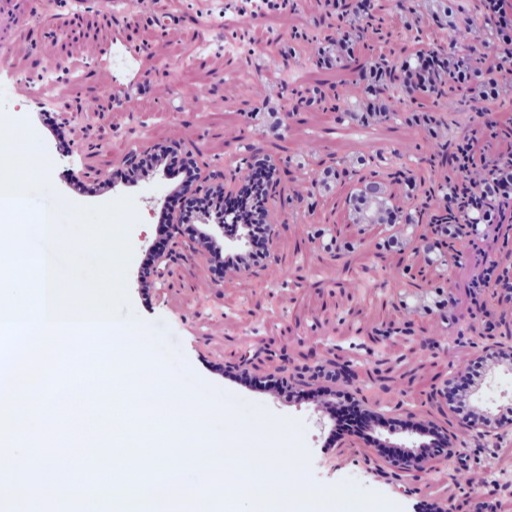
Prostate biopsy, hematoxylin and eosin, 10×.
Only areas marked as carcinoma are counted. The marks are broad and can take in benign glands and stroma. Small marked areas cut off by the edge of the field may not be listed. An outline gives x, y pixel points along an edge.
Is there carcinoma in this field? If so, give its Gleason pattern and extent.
Yes: prostatic adenocarcinoma, Gleason patterns 4 and 5.
Pattern 4 in about 10% and pattern 5 in about 5% of the tissue.
No cribriform glands.
Pattern 4:
(318, 162) (311, 186) (323, 214) (301, 228) (308, 258) (338, 275) (376, 271) (382, 292) (429, 327) (458, 327) (464, 309) (454, 286) (456, 269) (500, 230) (502, 219) (492, 203) (471, 193) (423, 218) (416, 206) (403, 200) (401, 187) (388, 172) (372, 168) (356, 176) (341, 160)
Pattern 5:
(262, 70) (259, 81) (261, 95) (245, 114) (246, 123) (250, 129) (245, 133) (265, 139) (272, 144) (283, 144) (292, 139) (294, 131) (285, 119) (281, 96) (275, 90) (266, 70)
(396, 0) (388, 7) (393, 25) (406, 34) (410, 46) (427, 51) (438, 70) (440, 80) (437, 101) (419, 112) (410, 111) (399, 119) (384, 103) (362, 101) (356, 107) (350, 105) (338, 108) (332, 114) (331, 124) (338, 129) (358, 129) (380, 135) (409, 132) (422, 143) (435, 148) (457, 148) (467, 140) (468, 131) (464, 122) (469, 114) (500, 101) (506, 96) (505, 87) (496, 80) (486, 78) (476, 59) (454, 51) (462, 39) (453, 2)